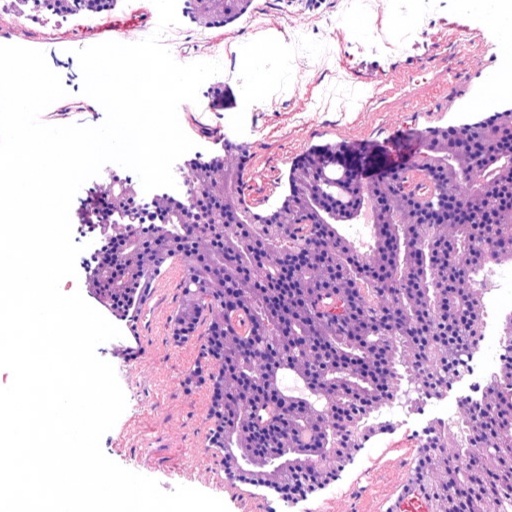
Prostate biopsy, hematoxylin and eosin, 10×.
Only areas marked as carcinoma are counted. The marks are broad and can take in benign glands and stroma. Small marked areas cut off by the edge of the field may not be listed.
Prostatic adenocarcinoma, Gleason pattern 4 in about 60% of the tissue.